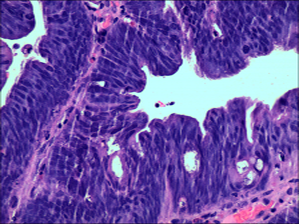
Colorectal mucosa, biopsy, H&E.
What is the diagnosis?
Adenocarcinoma.